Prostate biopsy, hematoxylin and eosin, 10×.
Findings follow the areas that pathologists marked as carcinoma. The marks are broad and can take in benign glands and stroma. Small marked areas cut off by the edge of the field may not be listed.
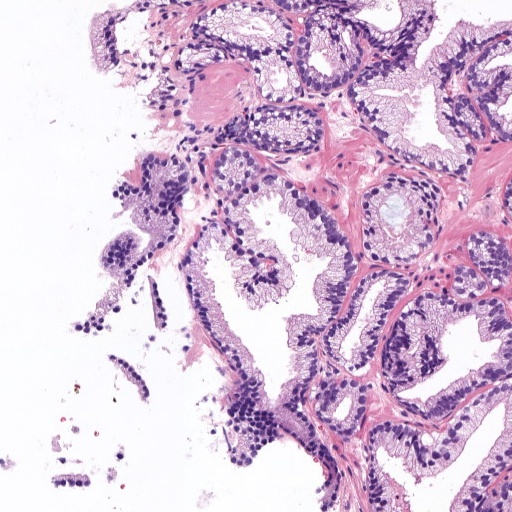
Adenocarcinoma of the prostate, Gleason pattern 3 in nearly all of the tissue.